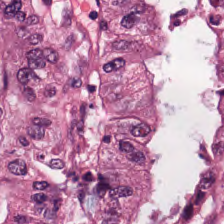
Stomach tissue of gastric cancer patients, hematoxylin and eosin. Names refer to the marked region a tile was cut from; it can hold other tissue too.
Tumor epithelium.
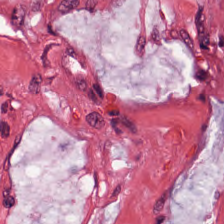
Mucin.
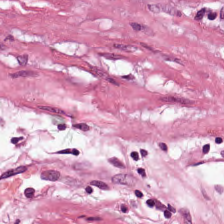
Stroma.
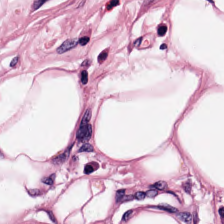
Adipose tissue.